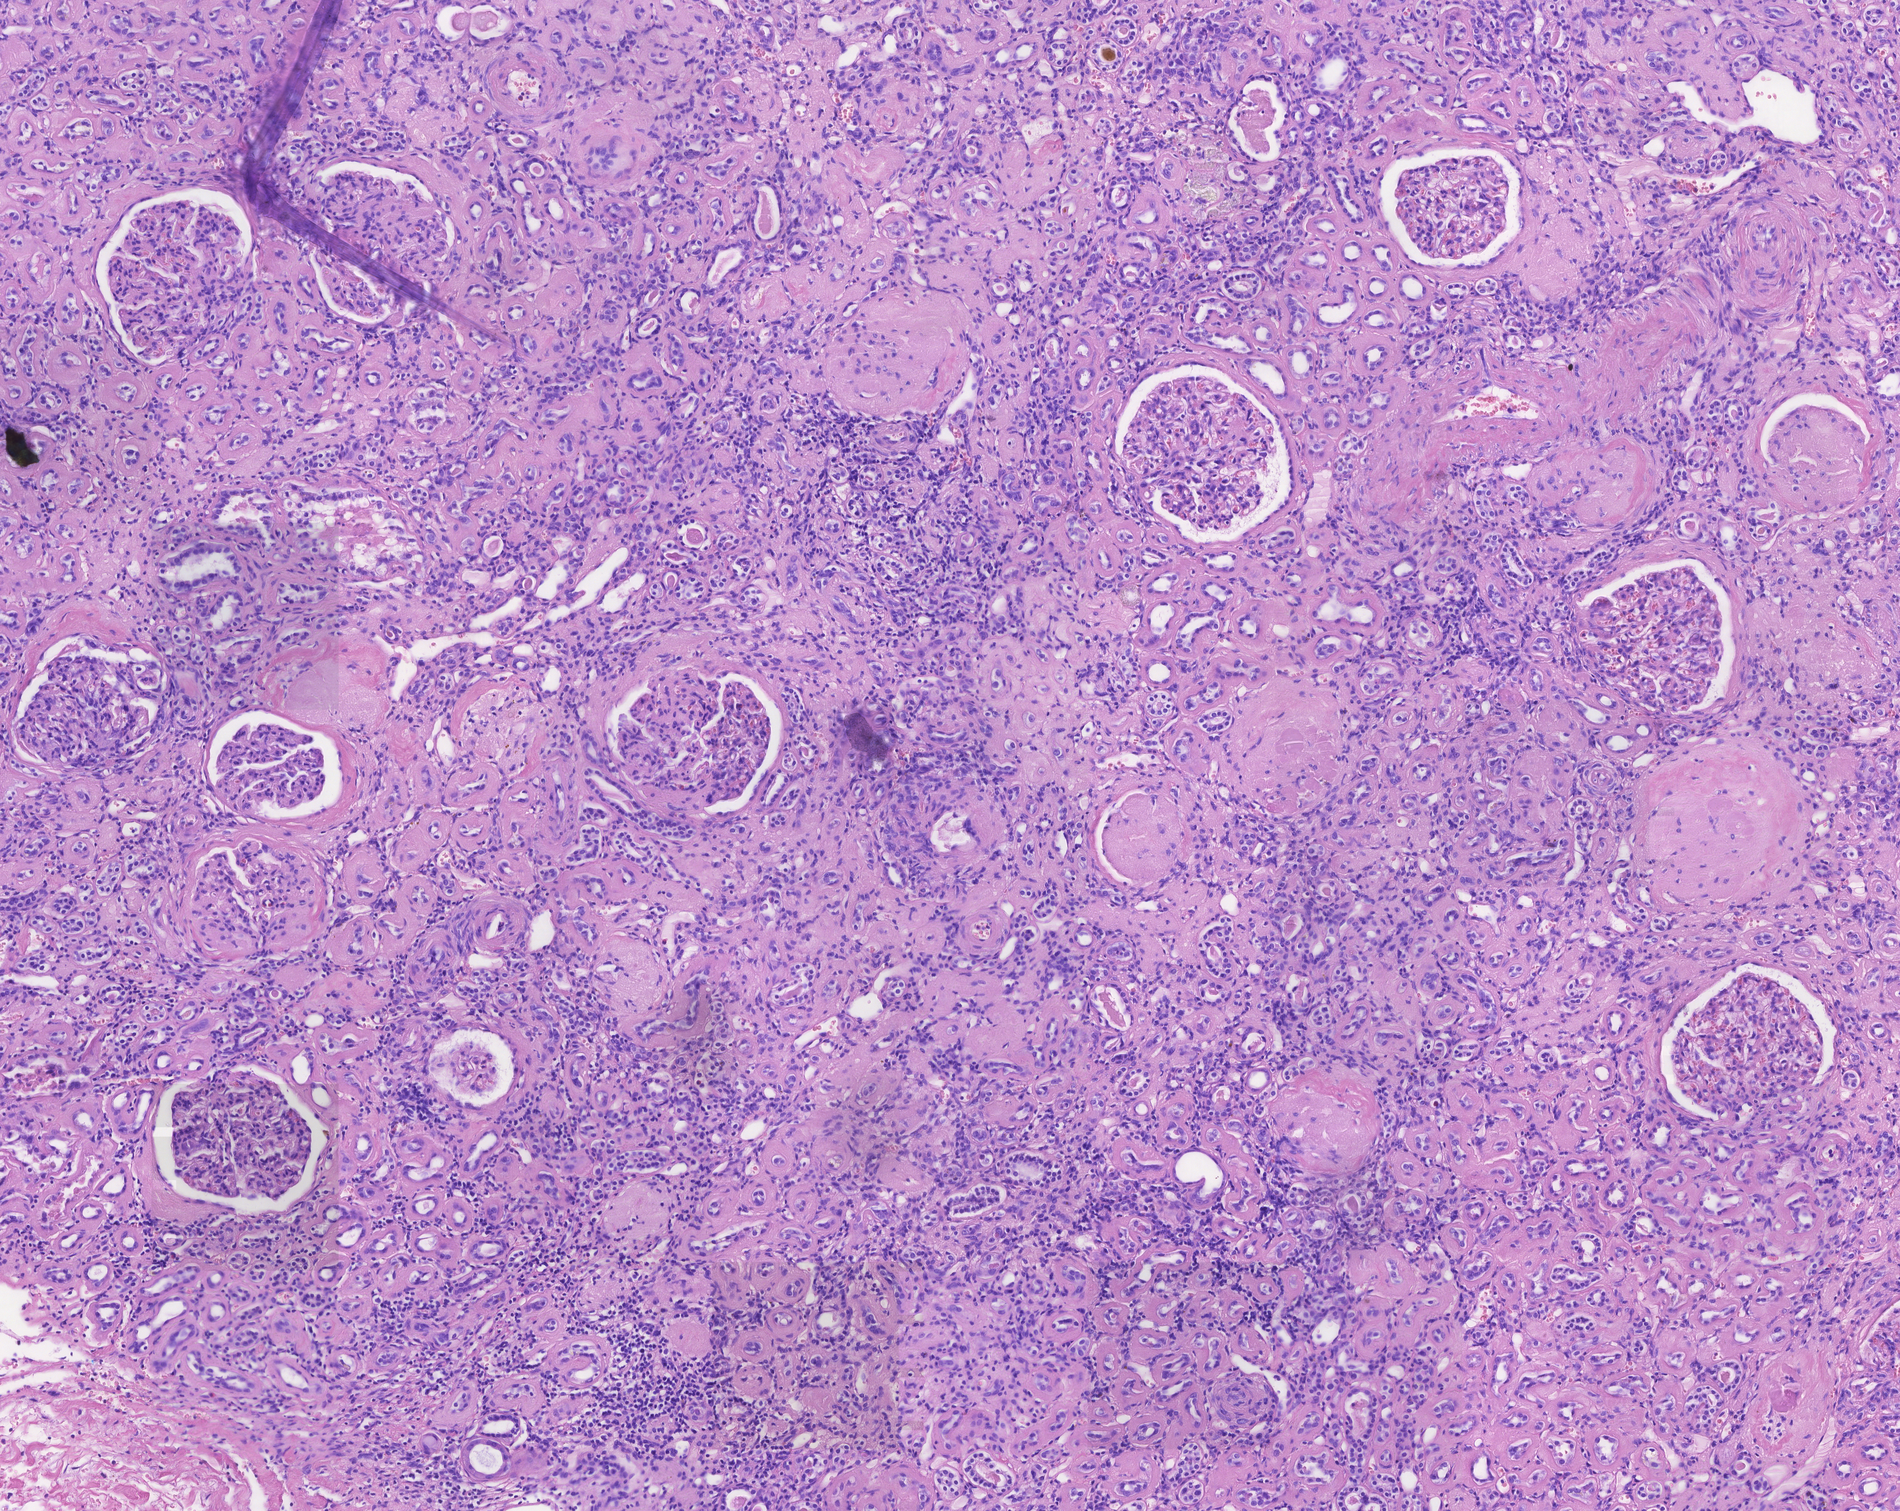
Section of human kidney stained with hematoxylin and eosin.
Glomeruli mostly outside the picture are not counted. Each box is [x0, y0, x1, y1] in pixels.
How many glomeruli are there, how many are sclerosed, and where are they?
20 glomeruli: 13 non-sclerosed and 7 sclerotic, so 35% are sclerotic.
Non-sclerosed:
- [10, 628, 184, 777]
- [93, 185, 261, 361]
- [145, 1056, 333, 1220]
- [184, 837, 332, 955]
- [202, 703, 365, 825]
- [301, 152, 459, 327]
- [425, 1026, 518, 1111]
- [599, 655, 788, 825]
- [1109, 358, 1298, 546]
- [1368, 142, 1527, 273]
- [1568, 549, 1745, 719]
- [1652, 965, 1836, 1120]
- [1857, 1294, 1899, 1403] (cut by the edge)
Sclerotic:
- [257, 633, 423, 739]
- [821, 291, 979, 410]
- [1089, 785, 1189, 895]
- [1222, 680, 1345, 811]
- [1271, 1073, 1386, 1172]
- [1635, 735, 1809, 910]
- [1749, 384, 1883, 523]